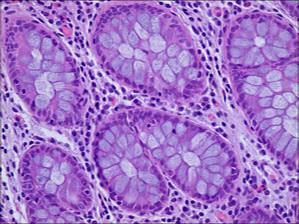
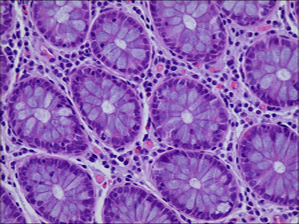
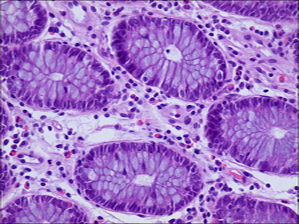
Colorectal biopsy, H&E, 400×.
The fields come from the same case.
The tissue shows benign colorectal glands without dysplasia.